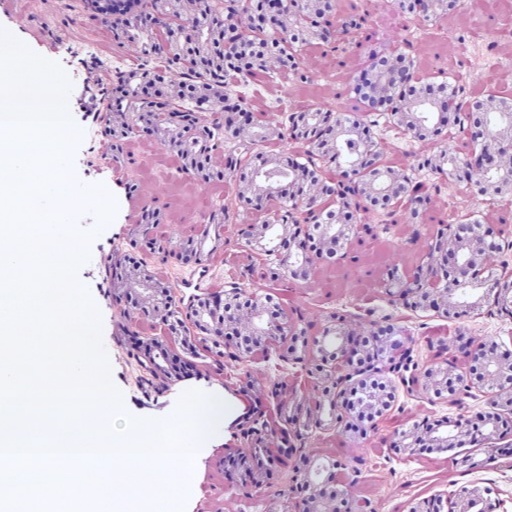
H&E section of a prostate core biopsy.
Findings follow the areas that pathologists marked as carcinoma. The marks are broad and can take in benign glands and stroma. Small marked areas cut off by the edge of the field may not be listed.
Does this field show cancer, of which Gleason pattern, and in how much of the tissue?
Yes: adenocarcinoma, Gleason pattern 4.
Pattern 4 in about 15% of the tissue.